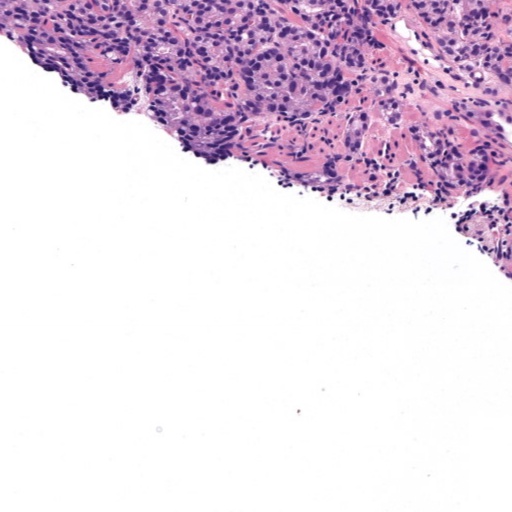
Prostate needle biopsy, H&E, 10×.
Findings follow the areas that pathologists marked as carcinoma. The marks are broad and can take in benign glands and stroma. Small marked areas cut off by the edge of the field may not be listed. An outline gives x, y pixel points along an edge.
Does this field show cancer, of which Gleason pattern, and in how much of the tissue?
Yes: prostatic adenocarcinoma, Gleason pattern 4.
Pattern 4 in nearly all of the tissue.
Pattern 4:
(0, 0) (50, 63) (275, 175) (446, 212) (511, 265) (511, 0)